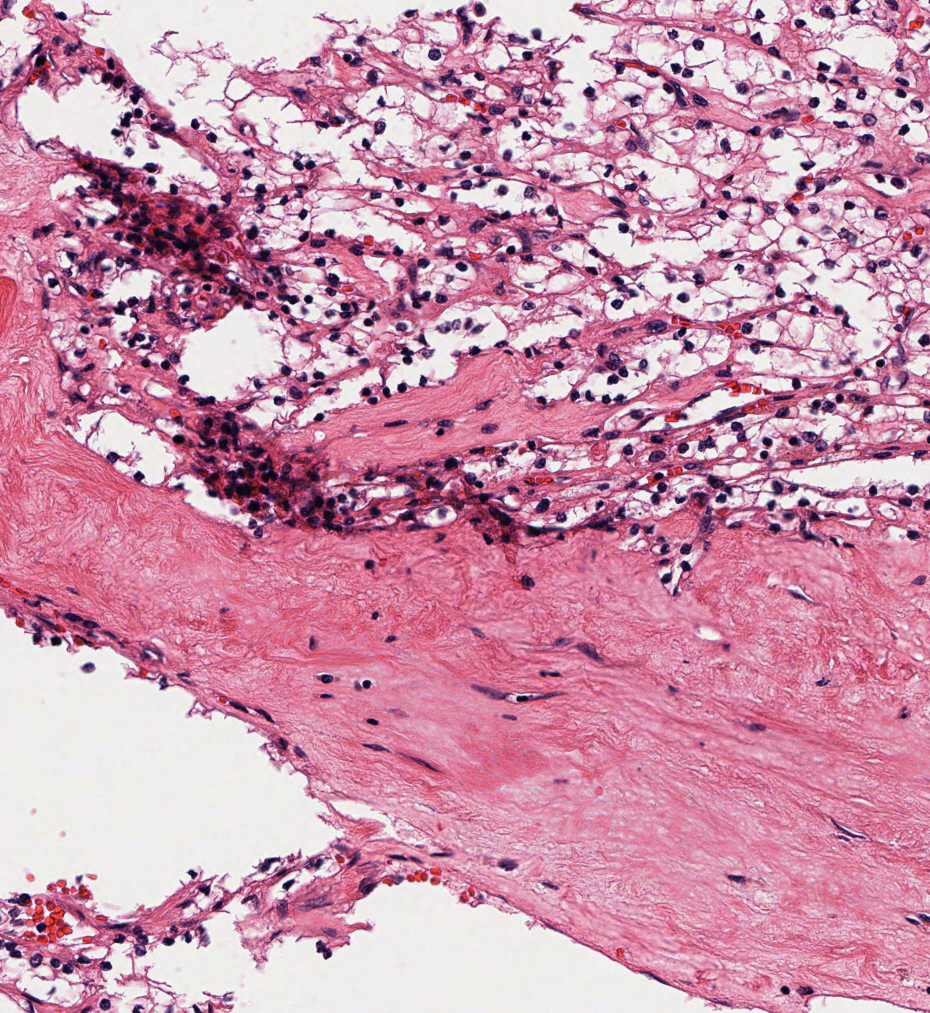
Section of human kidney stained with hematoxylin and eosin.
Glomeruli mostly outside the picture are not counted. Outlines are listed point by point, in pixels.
This field holds no glomerulus.